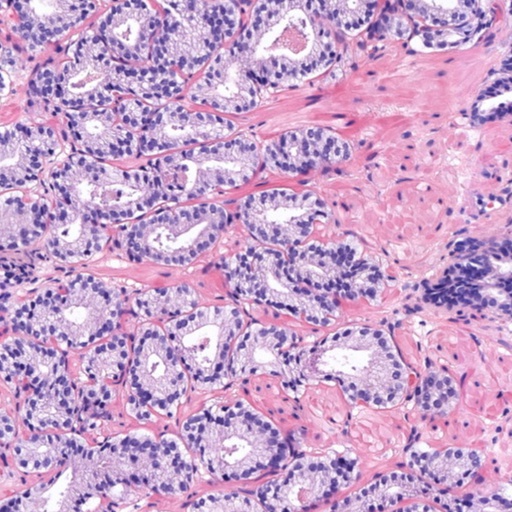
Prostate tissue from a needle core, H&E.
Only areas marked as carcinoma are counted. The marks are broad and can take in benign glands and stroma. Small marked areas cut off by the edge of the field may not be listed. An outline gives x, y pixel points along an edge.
Adenocarcinoma, Gleason pattern 3 in about 80% of the tissue.
Pattern 3:
0,0 0,511 511,511 484,391 427,318 379,309 398,269 331,213 371,144 247,129 370,60 475,69 510,0